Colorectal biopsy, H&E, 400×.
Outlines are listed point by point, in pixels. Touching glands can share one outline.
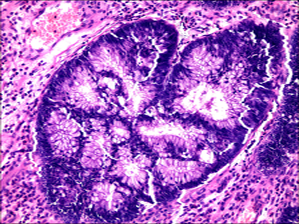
Epithelium:
(298, 26) (288, 83) (280, 25) (244, 19) (179, 53) (163, 20) (90, 43) (55, 71) (38, 105) (34, 153) (50, 208) (66, 223) (129, 221) (140, 200) (152, 202) (147, 170) (157, 201) (177, 198) (231, 161) (273, 101) (281, 116) (256, 151) (262, 170) (279, 167) (298, 149)
(298, 207) (289, 205) (284, 208) (276, 223) (298, 223)
Impression: high-grade intraepithelial neoplasia.